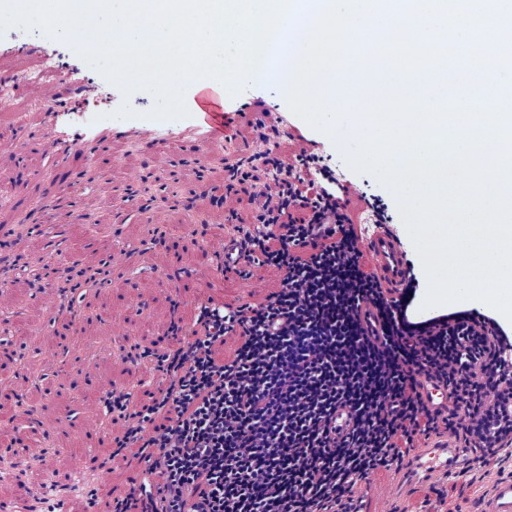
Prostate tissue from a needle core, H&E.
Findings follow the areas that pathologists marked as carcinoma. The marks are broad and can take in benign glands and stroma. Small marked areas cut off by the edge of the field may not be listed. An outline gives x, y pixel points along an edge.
Benign prostatic tissue; no carcinoma.